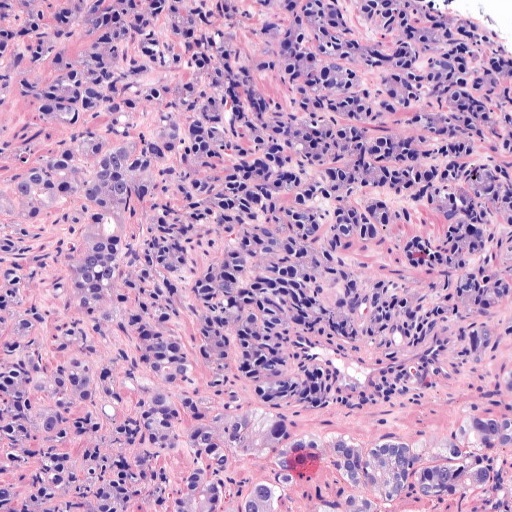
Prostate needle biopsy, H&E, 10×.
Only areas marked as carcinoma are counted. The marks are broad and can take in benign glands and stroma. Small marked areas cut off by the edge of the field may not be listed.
Prostatic adenocarcinoma, Gleason pattern 5 in about 80% of the tissue.